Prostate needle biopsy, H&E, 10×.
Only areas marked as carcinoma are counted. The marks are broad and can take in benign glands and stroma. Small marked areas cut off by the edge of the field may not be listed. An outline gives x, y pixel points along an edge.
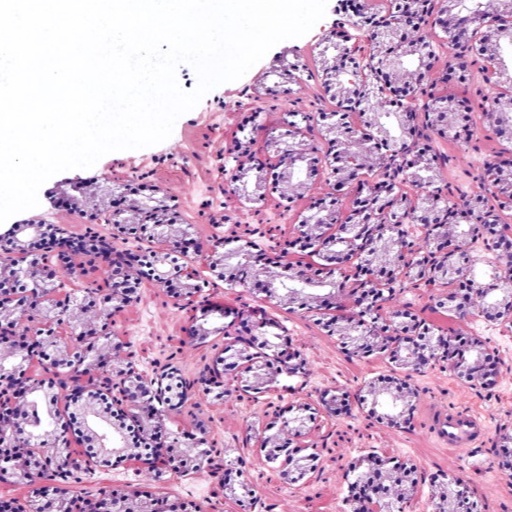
Adenocarcinoma of the prostate, Gleason pattern 4 in nearly all of the tissue.
No cribriform glands.
Pattern 4:
511,0 346,0 14,229 0,497 511,511